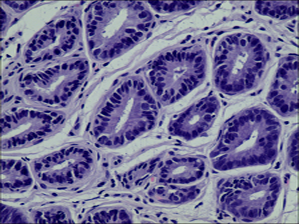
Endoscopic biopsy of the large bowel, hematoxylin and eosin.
Impression: low-grade intraepithelial neoplasia.